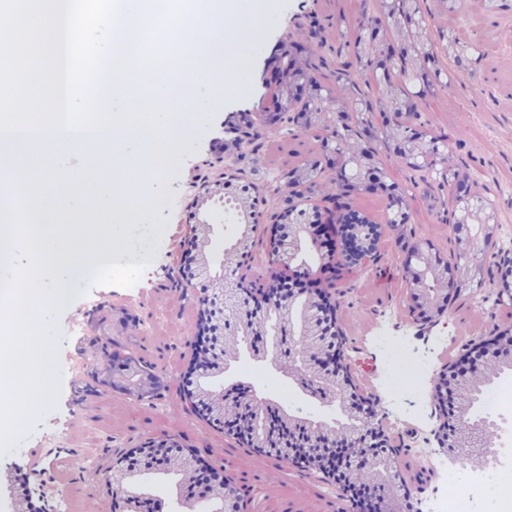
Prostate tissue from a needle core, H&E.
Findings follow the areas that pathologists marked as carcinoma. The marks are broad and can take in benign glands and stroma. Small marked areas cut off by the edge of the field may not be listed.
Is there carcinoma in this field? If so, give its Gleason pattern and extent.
Yes: prostatic adenocarcinoma, Gleason pattern 4.
Pattern 4 in about 30% of the tissue.